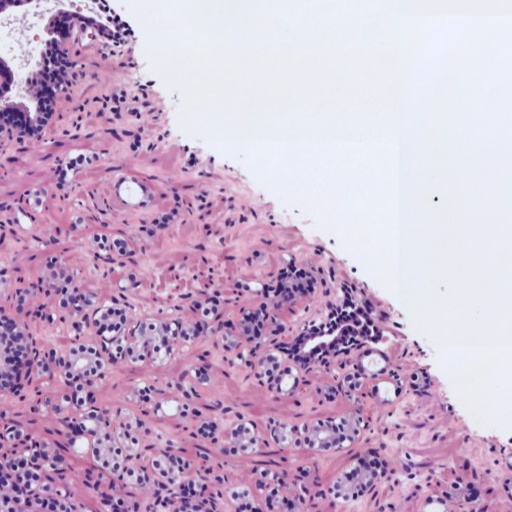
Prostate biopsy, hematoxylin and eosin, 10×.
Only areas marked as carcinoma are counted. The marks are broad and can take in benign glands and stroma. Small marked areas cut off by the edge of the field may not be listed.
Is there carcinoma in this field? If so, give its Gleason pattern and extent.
Yes: prostatic adenocarcinoma, Gleason pattern 4.
Pattern 4 in about 20% of the tissue.